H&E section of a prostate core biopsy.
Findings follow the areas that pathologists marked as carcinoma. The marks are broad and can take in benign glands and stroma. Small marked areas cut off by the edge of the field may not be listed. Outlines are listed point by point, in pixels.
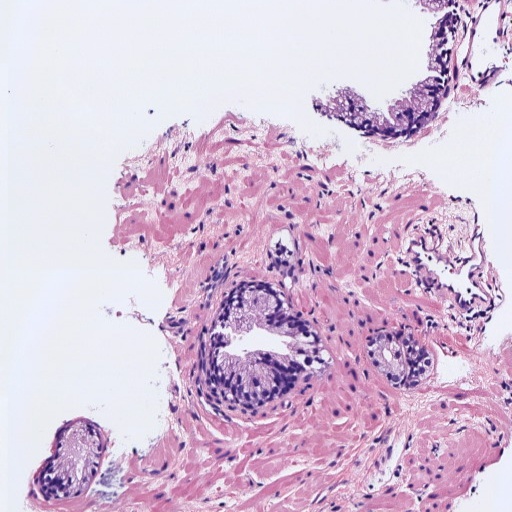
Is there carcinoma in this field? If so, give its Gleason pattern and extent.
Benign prostatic tissue; no carcinoma.